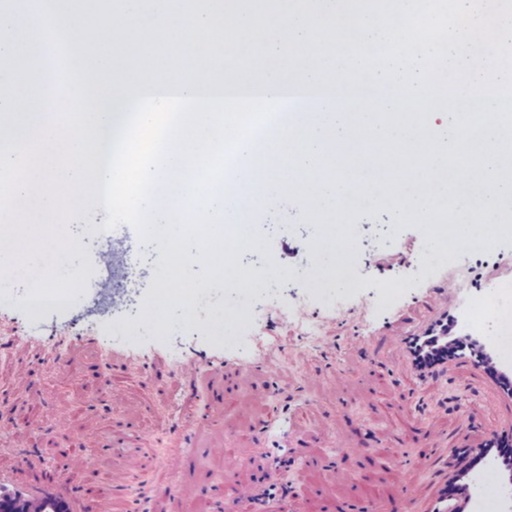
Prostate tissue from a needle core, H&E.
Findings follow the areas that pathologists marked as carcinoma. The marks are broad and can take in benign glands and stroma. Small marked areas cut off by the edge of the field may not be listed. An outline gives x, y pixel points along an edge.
No carcinoma. Benign prostate.